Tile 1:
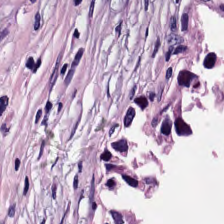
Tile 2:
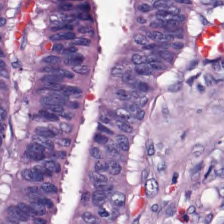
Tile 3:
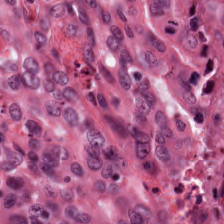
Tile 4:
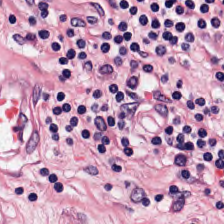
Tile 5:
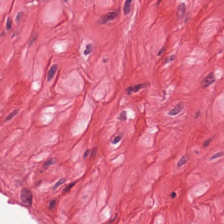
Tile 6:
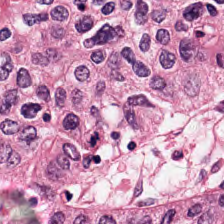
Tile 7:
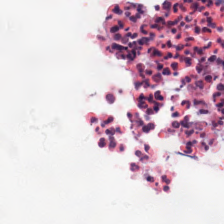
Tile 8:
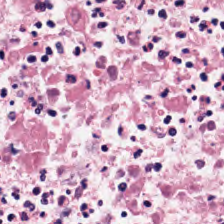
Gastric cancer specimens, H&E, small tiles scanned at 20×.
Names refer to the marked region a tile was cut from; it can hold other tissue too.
Tile 1: stroma.
Tile 2: tumor epithelium.
Tile 3: tumor epithelium.
Tile 4: lymphocyte aggregate.
Tile 5: muscle.
Tile 6: tumor epithelium.
Tile 7: debris.
Tile 8: debris.